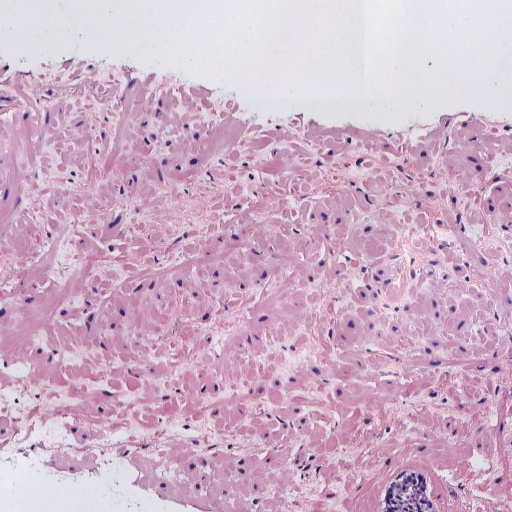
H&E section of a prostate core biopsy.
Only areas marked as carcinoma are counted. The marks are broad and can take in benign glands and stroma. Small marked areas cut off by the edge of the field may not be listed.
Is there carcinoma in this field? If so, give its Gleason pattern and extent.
No carcinoma. Benign prostate.